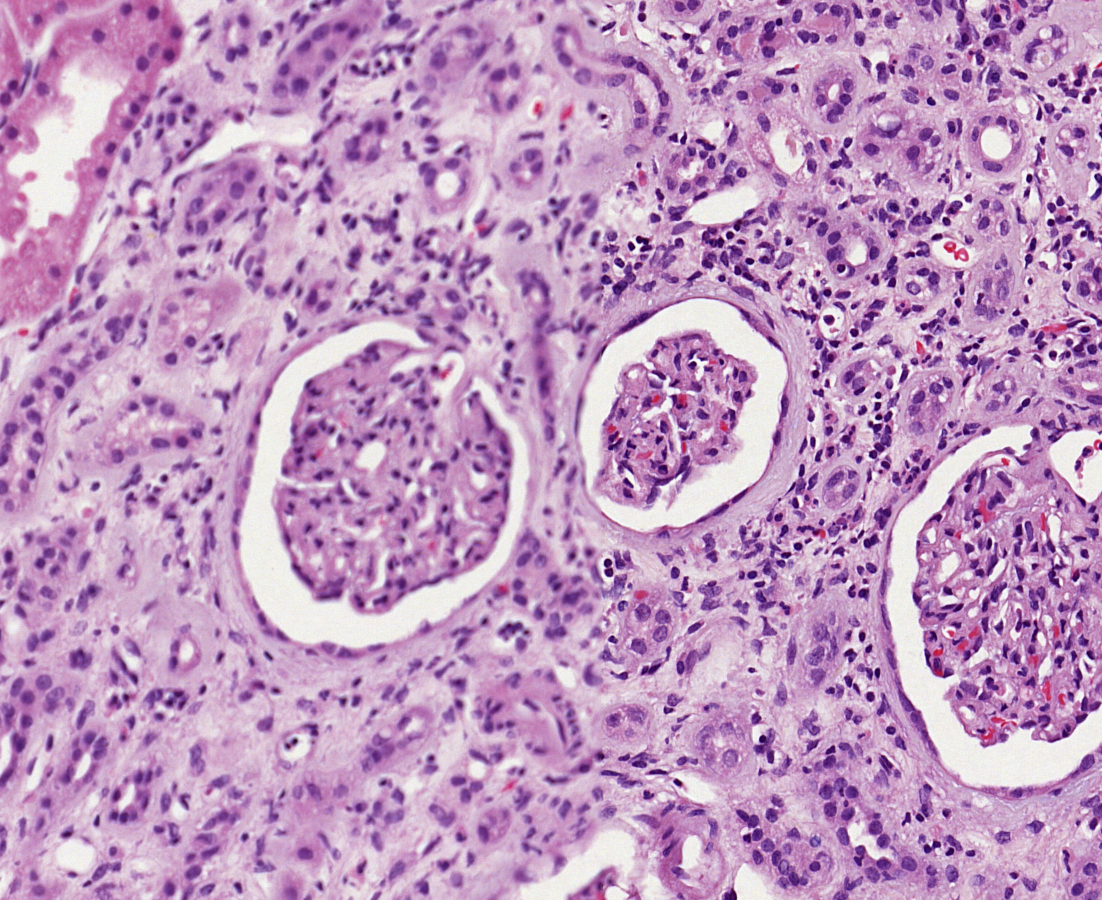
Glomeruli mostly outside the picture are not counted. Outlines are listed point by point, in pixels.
Renal histology.
Non-sclerosed glomerulus: (406, 302) (330, 308) (276, 360) (242, 430) (226, 577) (264, 642) (331, 667) (409, 651) (474, 612) (543, 480) (530, 404) (495, 338)
Non-sclerosed glomerulus: (763, 305) (692, 280) (602, 341) (570, 410) (567, 485) (614, 542) (694, 542) (755, 507) (797, 447) (801, 370)
Non-sclerosed glomerulus: (1070, 405) (962, 426) (909, 477) (873, 546) (866, 621) (882, 691) (920, 758) (982, 798) (1057, 788) (1101, 762) (1101, 416) (cut by the edge)
3 glomeruli, none sclerotic.